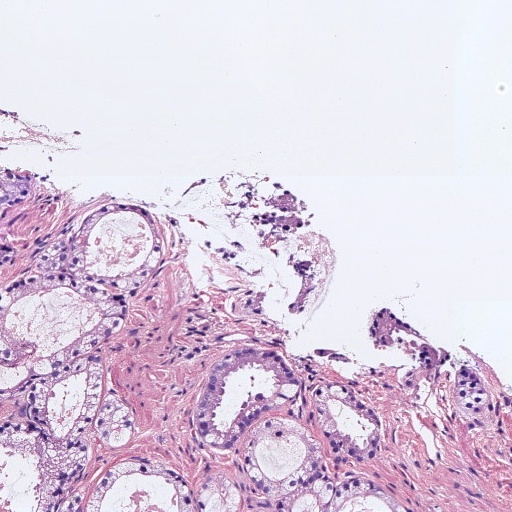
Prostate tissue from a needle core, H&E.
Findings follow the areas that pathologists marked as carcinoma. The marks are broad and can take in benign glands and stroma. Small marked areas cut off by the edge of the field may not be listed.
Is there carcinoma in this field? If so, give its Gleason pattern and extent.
Yes: adenocarcinoma of the prostate, Gleason pattern 3.
Pattern 3 in about 55% of the tissue.